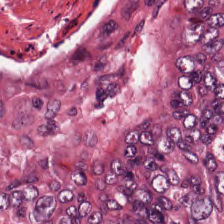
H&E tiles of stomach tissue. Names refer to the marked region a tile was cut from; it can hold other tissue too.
Tissue type: tumor epithelium.
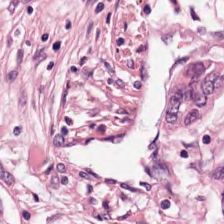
Tissue type: stroma.
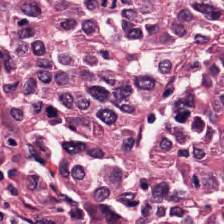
Tissue type: tumor epithelium.
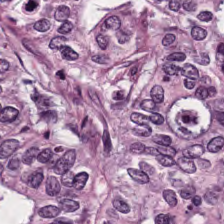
Tissue type: tumor epithelium.